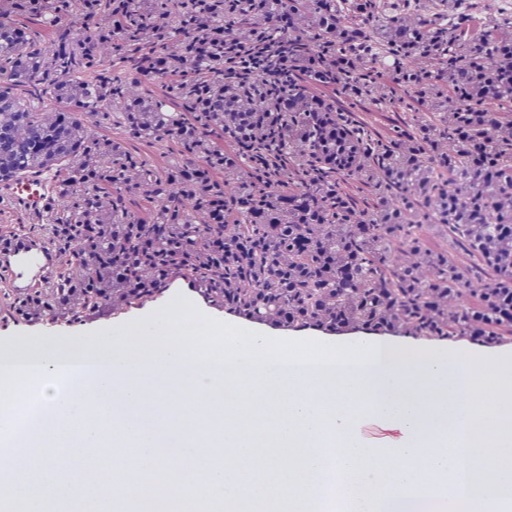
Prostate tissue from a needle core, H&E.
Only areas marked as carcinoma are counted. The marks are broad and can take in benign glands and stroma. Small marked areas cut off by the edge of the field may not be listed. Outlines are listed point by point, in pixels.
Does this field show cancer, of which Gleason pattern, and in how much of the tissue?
Yes: adenocarcinoma of the prostate, Gleason pattern 5.
Pattern 5 in nearly all of the tissue.
Pattern 5:
(0, 0) (0, 306) (194, 279) (248, 324) (511, 332) (511, 0)